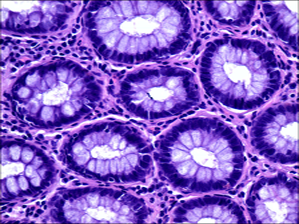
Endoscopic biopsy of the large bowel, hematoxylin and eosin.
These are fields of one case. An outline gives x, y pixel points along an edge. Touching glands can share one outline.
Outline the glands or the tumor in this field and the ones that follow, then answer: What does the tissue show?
Glands in the picture above:
0,28 18,32 55,30 75,4 72,0 0,0
0,136 0,201 28,198 55,180 57,170 39,148 28,145 23,139
89,70 68,59 30,67 12,87 17,114 37,128 73,123 99,102 99,84
51,210 52,223 145,223 147,214 142,199 91,187 64,190
67,144 63,161 86,178 143,181 152,166 150,139 121,122 86,125
88,35 95,48 112,59 162,61 191,40 188,12 180,0 89,0
192,72 167,66 128,74 121,83 122,99 130,111 142,118 178,114 198,100
174,126 161,142 160,161 167,182 173,187 200,191 232,188 241,173 241,143 218,118 191,118
242,210 225,197 185,199 174,206 174,223 247,223
208,42 200,70 206,91 215,101 238,109 261,105 278,87 276,60 260,42 234,39 227,34
204,0 207,11 215,19 235,25 245,25 254,7 254,0
298,178 290,179 283,173 278,173 272,178 263,176 251,187 246,202 257,223 298,223
267,109 252,121 250,134 257,142 256,147 270,160 298,164 298,104 286,103
262,0 266,20 272,29 294,50 298,50 298,2
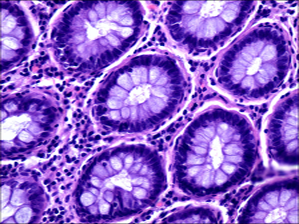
Glands in the picture above:
0,0 0,72 4,72 26,59 32,31 31,25 17,7
48,99 26,96 0,102 0,159 23,160 21,153 43,142 51,130 50,123 55,113
0,182 0,223 38,223 43,207 42,189 36,183 19,183 12,179
137,0 80,0 69,7 51,33 61,59 87,72 118,59 139,33 142,16
156,152 144,144 122,143 95,158 73,192 80,220 116,221 153,205 164,189
175,61 165,55 141,55 112,72 95,100 101,122 114,130 139,132 148,127 155,130 176,114 185,81
208,209 193,207 173,213 164,218 161,223 216,223
166,24 174,39 185,43 190,51 203,51 240,25 251,9 251,0 169,0
244,115 213,109 196,117 178,137 175,165 183,191 205,195 239,188 256,155 252,126
282,37 267,27 241,38 224,54 216,69 220,85 235,94 253,97 278,87 291,67
298,179 277,181 260,188 239,211 238,223 298,223
298,94 277,106 265,130 267,154 287,164 298,164
Normal mucosa.